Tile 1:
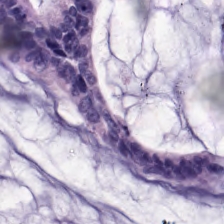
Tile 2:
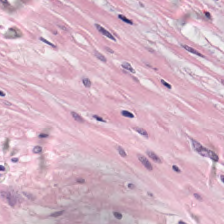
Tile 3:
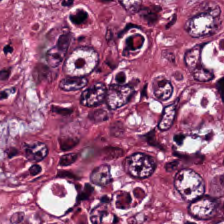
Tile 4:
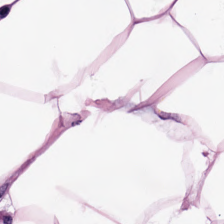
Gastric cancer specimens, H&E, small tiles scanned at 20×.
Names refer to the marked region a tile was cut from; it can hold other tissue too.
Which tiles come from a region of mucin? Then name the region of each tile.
Tile 1.
Tile 1: mucin.
Tile 2: smooth muscle.
Tile 3: tumor epithelium.
Tile 4: adipose tissue.